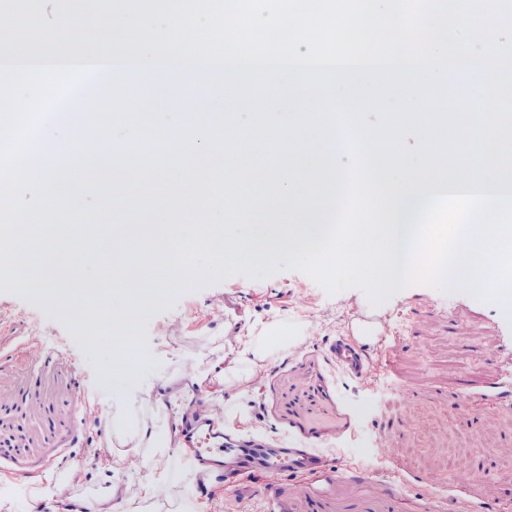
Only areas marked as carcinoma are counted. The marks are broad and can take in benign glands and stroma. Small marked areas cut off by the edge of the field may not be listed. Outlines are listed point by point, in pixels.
Prostate biopsy, hematoxylin and eosin, 10×.
Benign prostatic tissue; no carcinoma.